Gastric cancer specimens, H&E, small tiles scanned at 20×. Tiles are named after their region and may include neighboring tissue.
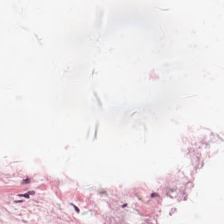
Tissue class: mucin.
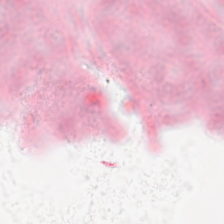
Tissue class: mucin.
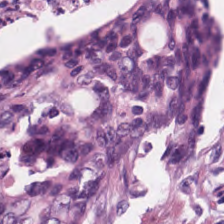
Tissue class: tumor epithelium.
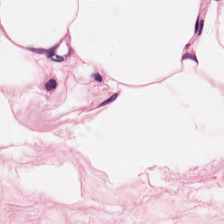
Tissue class: adipose tissue.
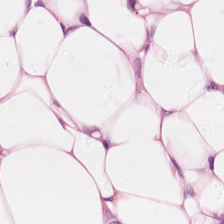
Tissue class: adipose tissue.
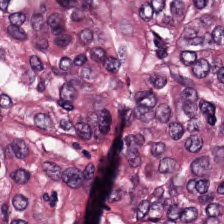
Tissue class: tumor epithelium.